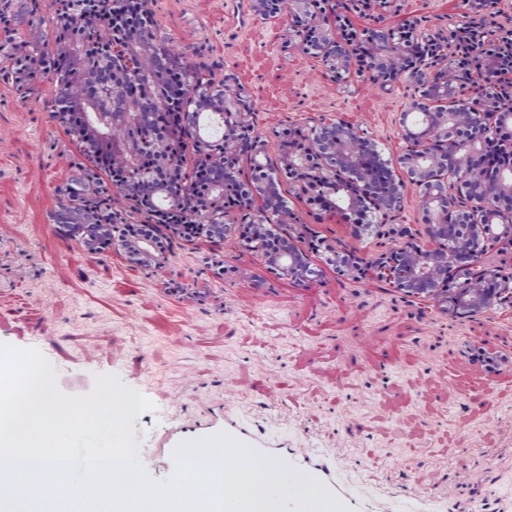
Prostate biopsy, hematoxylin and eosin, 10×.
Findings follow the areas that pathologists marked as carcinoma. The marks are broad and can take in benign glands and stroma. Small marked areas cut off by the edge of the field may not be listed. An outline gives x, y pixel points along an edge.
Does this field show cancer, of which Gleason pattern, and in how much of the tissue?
Yes: adenocarcinoma of the prostate, Gleason pattern 4.
Pattern 4 in about 65% of the tissue.
Pattern 4:
(0, 253) (0, 283) (18, 292) (45, 292) (47, 283) (44, 281) (45, 277) (42, 268) (36, 258) (36, 250) (29, 249) (23, 251) (22, 257) (17, 260) (6, 258)
(0, 0) (41, 237) (211, 328) (227, 282) (430, 302) (465, 370) (511, 374) (511, 0)